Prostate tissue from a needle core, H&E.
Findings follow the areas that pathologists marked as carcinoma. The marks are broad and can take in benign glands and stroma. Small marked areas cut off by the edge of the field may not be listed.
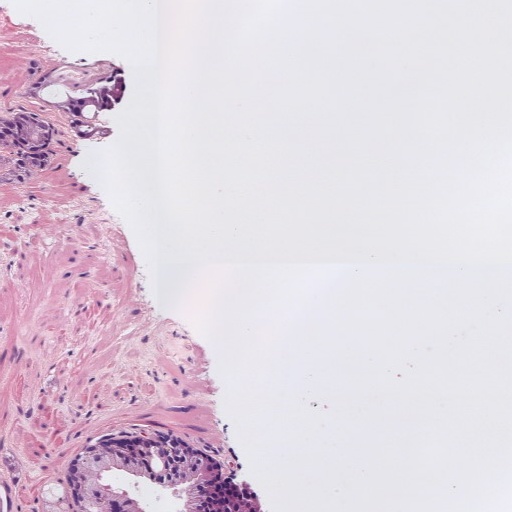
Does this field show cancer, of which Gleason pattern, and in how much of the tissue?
Yes: prostatic adenocarcinoma, Gleason pattern 4.
Pattern 4 in about 15% of the tissue.